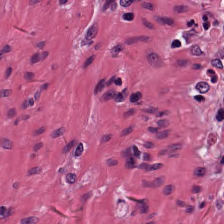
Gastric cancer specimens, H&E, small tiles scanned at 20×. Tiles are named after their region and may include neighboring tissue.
Region of muscle.
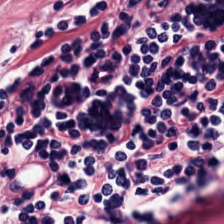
Region of lymphocyte aggregate.
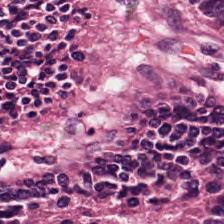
Region of lymphocyte aggregate.
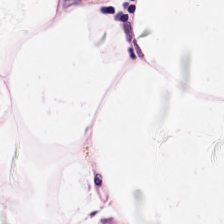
Region of adipose tissue.
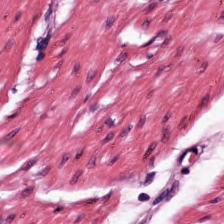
Region of muscle.
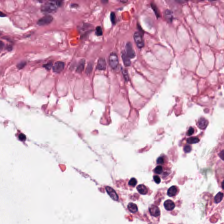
Region of normal mucosa.